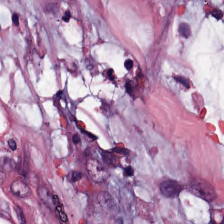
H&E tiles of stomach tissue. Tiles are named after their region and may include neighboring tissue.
Mucus.
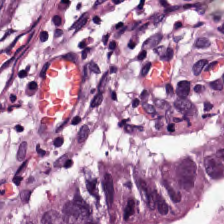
Tumor epithelium.
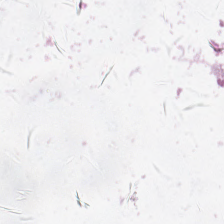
Mucus.
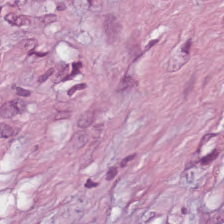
Stroma.